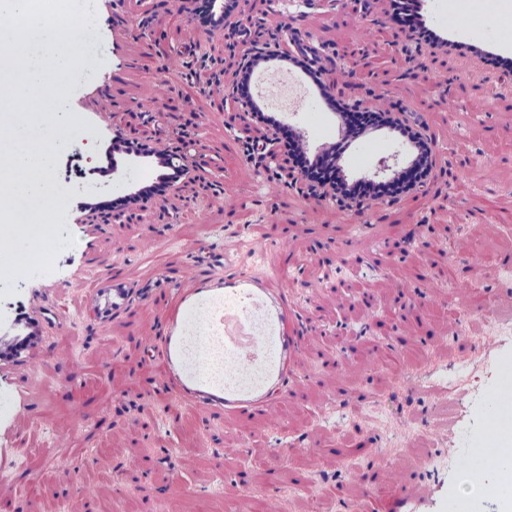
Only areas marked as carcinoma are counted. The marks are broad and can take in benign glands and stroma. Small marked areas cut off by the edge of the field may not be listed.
Prostate needle biopsy, H&E, 10×.
Benign prostatic tissue; no carcinoma.